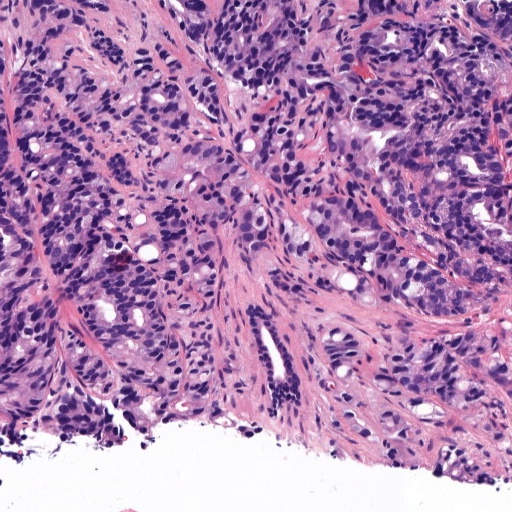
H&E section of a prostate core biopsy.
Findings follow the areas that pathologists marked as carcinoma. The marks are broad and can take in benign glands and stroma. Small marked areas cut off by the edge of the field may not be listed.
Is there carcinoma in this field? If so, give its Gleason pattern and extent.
Yes: adenocarcinoma of the prostate, Gleason pattern 4.
Pattern 4 in about 10% of the tissue.
Cribriform pattern: absent.